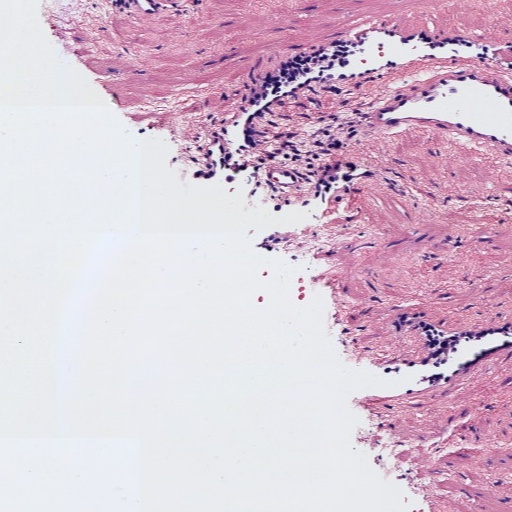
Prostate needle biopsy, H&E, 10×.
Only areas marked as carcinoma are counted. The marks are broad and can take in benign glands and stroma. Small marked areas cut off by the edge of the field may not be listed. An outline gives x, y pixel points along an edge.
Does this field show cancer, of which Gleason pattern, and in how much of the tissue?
No carcinoma. Benign prostate.